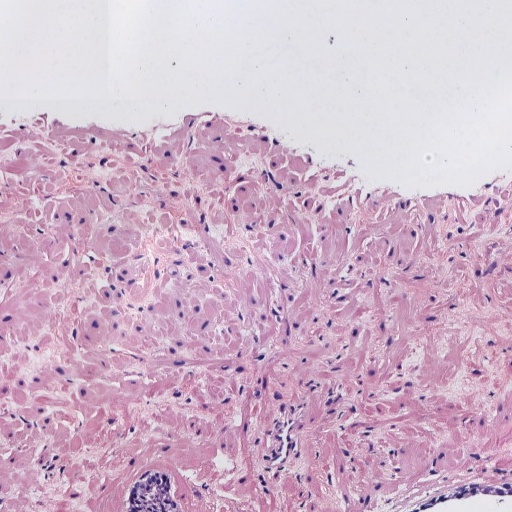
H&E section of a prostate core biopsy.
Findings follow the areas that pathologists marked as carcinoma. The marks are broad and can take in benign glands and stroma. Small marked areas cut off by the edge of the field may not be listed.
Benign prostatic tissue; no carcinoma.